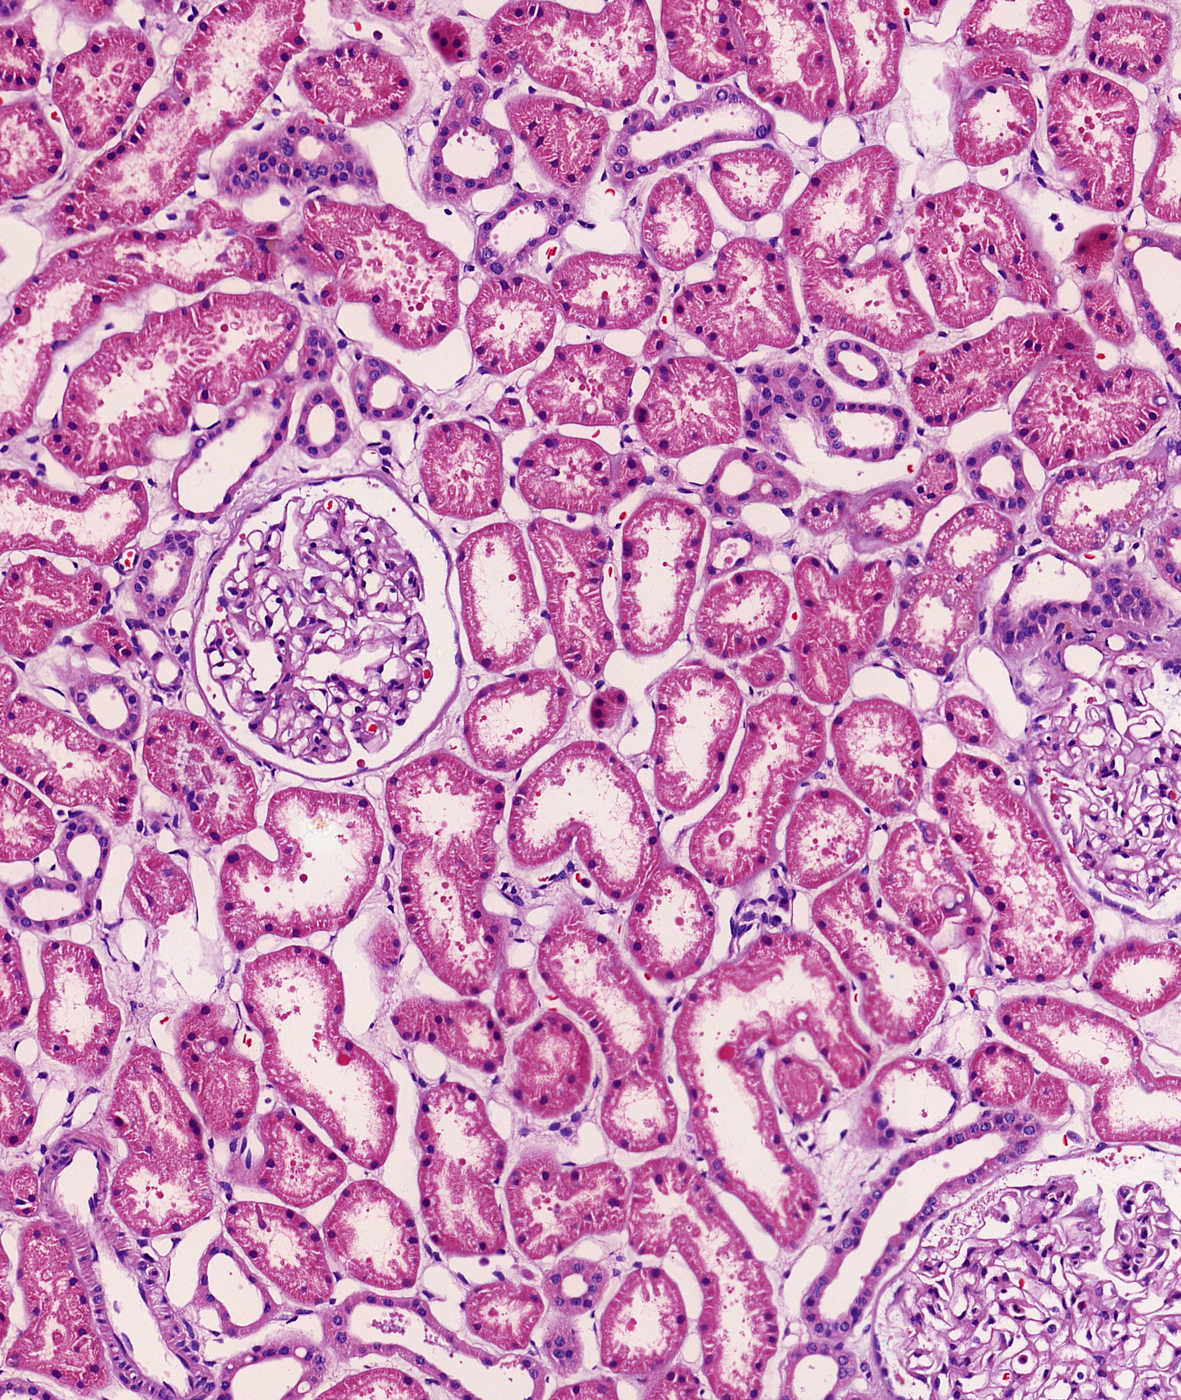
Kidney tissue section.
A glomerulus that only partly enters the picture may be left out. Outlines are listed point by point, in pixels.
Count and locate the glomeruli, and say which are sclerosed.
One normal glomerulus.
Normal:
- 330,459 284,476 214,541 187,594 184,644 198,696 264,764 369,779 414,756 454,710 469,673 458,522 427,483 381,460